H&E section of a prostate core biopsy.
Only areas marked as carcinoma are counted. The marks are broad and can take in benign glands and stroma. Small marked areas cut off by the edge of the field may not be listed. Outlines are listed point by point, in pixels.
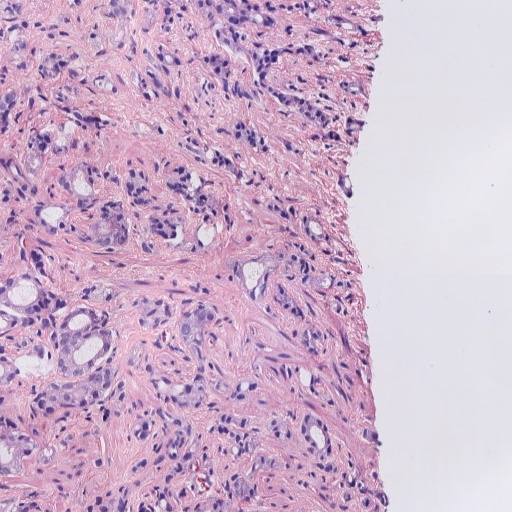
Adenocarcinoma of the prostate, Gleason pattern 5 in nearly all of the tissue.
Pattern 5:
9,0 0,511 380,511 344,111 292,84 331,64 317,42 268,37 326,0